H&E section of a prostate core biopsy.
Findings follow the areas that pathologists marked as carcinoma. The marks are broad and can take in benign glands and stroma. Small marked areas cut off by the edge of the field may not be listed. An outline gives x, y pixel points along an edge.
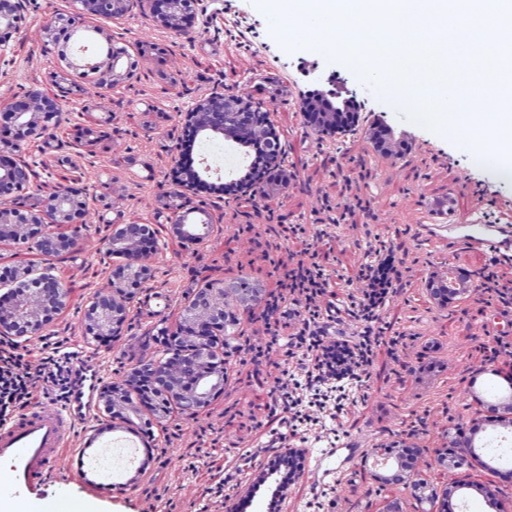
Adenocarcinoma of the prostate, Gleason pattern 3 in about 20% and pattern 4 in about 5% of the tissue.
Pattern 3:
26,97 10,110 0,135 0,345 34,341 103,351 128,335 130,303 159,277 159,243 137,219 88,229 93,214 83,196 62,195 41,210 22,196 28,172 21,148 39,143 65,111 61,99
122,423 104,425 85,442 78,471 88,485 103,490 117,488 139,479 149,469 152,453 146,438
154,195 153,201 156,207 171,214 175,236 180,242 196,245 212,237 215,227 214,219 205,208 196,206 183,192 175,189 165,189
509,366 484,360 471,368 469,409 459,431 444,444 434,444 428,432 414,429 379,437 369,457 377,511 469,511 460,500 461,492 479,498 483,511 511,511 511,465 495,464 479,451 480,435 511,431
Pattern 4:
263,282 226,278 204,285 175,327 159,325 151,332 150,338 156,347 145,364 110,375 93,389 95,409 105,418 136,429 145,437 139,431 159,440 172,419 213,405 229,387 232,378 226,357 234,354 240,344 240,326 245,315 262,300